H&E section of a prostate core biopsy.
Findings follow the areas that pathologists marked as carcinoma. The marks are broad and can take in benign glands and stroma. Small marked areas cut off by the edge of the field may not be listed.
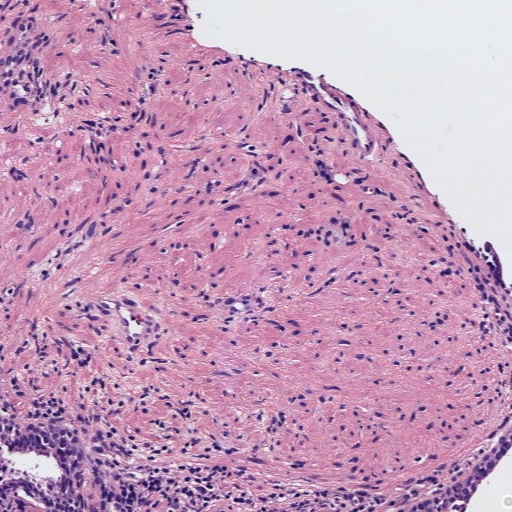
Benign prostatic tissue; no carcinoma.